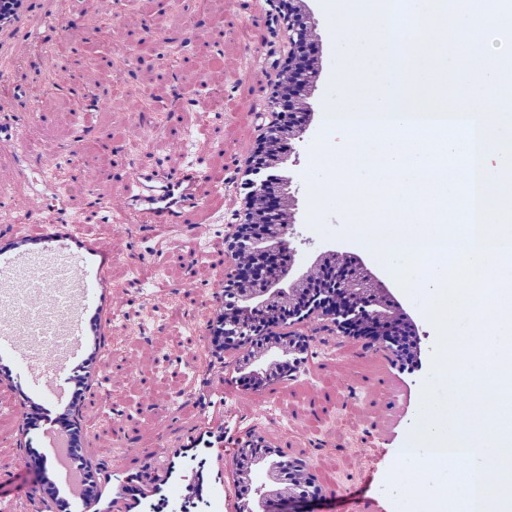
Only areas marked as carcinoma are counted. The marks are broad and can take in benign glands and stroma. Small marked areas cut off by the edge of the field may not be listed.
Prostate tissue from a needle core, H&E.
No carcinoma. Benign prostate.